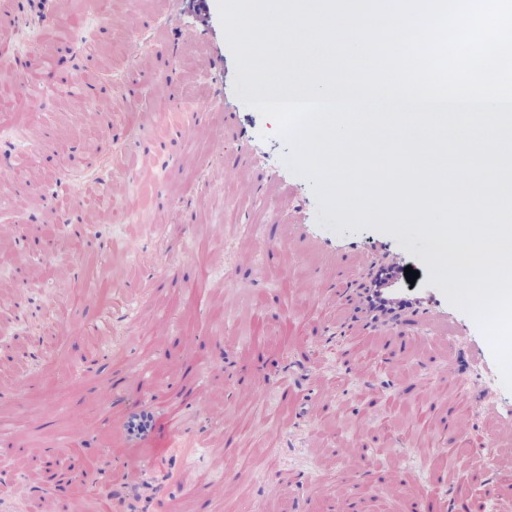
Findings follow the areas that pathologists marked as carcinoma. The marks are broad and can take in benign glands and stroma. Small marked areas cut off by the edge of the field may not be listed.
H&E section of a prostate core biopsy.
No carcinoma. Benign prostate.